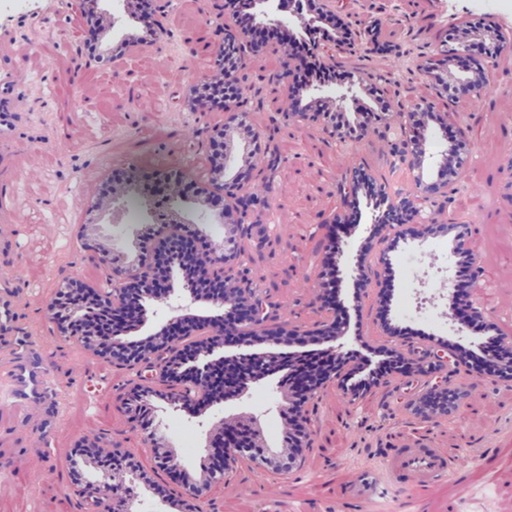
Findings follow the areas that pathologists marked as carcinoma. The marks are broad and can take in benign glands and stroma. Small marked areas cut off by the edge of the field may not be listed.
Prostate tissue from a needle core, H&E.
Benign prostatic tissue; no carcinoma.